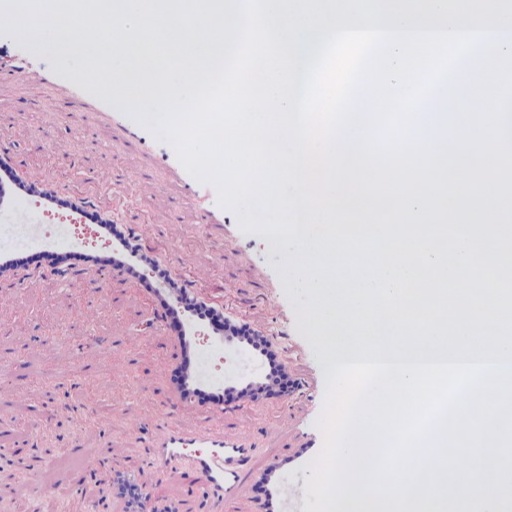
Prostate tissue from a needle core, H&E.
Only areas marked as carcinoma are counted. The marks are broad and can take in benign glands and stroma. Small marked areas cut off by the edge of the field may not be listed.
Benign prostatic tissue; no carcinoma.